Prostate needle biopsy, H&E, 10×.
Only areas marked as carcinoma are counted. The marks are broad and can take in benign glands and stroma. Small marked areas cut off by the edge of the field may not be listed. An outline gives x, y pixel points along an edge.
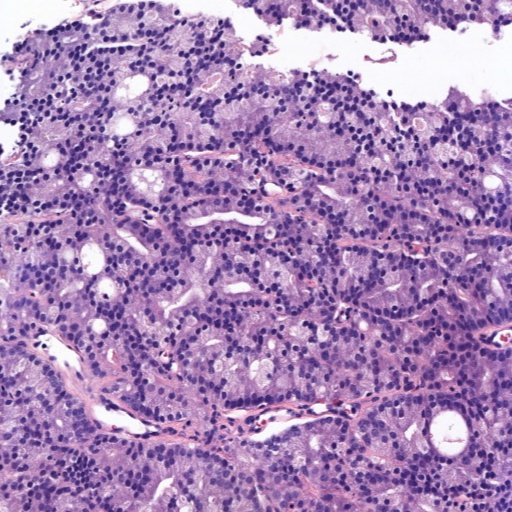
Adenocarcinoma, Gleason pattern 4 in nearly all of the tissue.
Cribriform glands are present.
Pattern 4:
20,46 0,511 511,511 511,96 400,109 150,2